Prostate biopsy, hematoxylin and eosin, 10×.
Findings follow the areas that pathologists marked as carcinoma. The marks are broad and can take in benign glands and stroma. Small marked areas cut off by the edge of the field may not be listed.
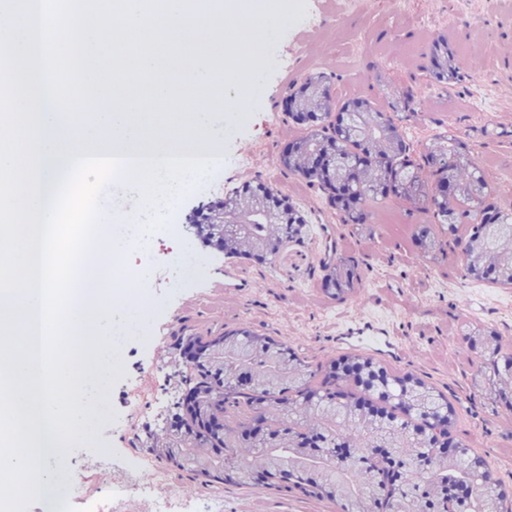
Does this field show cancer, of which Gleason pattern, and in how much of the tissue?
Yes: adenocarcinoma, Gleason pattern 4.
Pattern 4 in about 55% of the tissue.